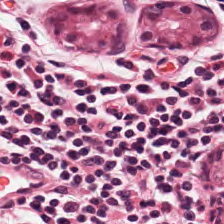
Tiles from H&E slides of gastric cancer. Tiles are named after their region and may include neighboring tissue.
Tissue class: lymphocyte aggregate.
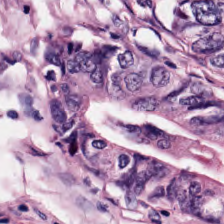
Tissue class: tumor epithelium.
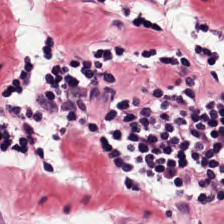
Tissue class: lymphocyte aggregate.
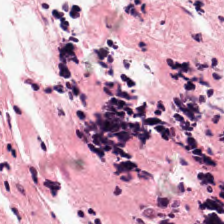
Tissue class: debris.
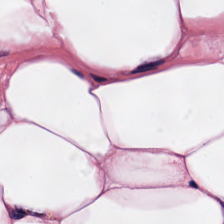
Tissue class: adipose tissue.
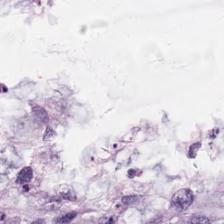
Tissue class: mucin.
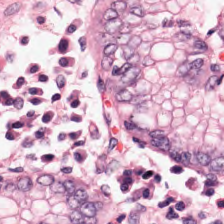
Tissue class: normal gastric mucosa.
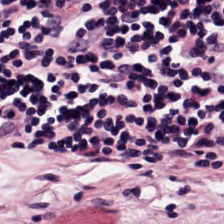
Tissue class: lymphocyte aggregate.